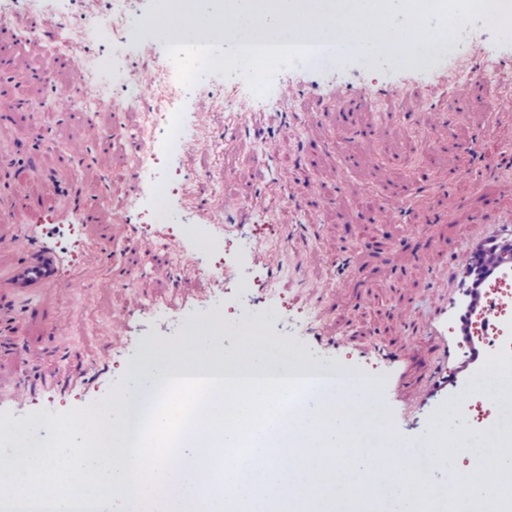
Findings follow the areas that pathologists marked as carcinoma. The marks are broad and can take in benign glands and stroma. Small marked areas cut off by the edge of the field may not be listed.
Prostate tissue from a needle core, H&E.
No carcinoma. Benign prostate.